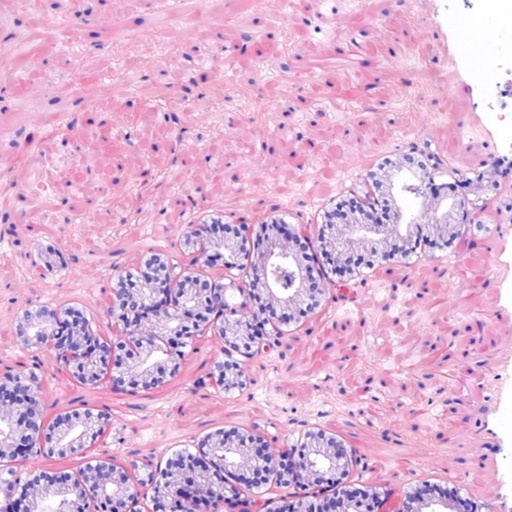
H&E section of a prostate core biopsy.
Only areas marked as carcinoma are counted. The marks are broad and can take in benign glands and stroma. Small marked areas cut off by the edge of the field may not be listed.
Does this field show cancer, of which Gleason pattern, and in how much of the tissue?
Yes: adenocarcinoma, Gleason pattern 3.
Pattern 3 in about 45% of the tissue.